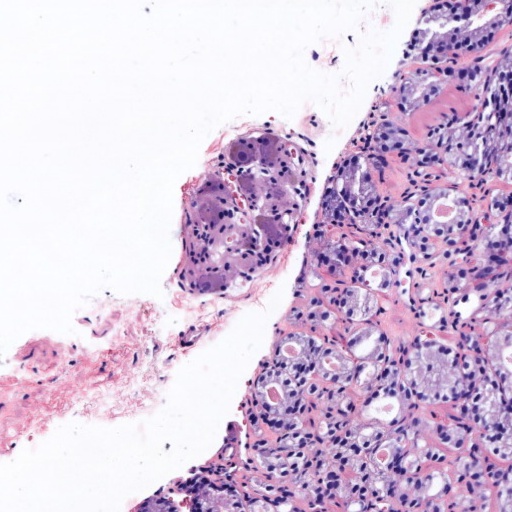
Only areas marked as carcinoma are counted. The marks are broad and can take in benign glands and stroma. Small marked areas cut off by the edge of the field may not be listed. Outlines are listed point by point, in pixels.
Prostate biopsy, hematoxylin and eosin, 10×.
Diagnosis: adenocarcinoma of the prostate
Gleason pattern 4: about 70% of the tissue
No cribriform glands.
Pattern 4:
511,0 426,4 245,422 150,511 511,511